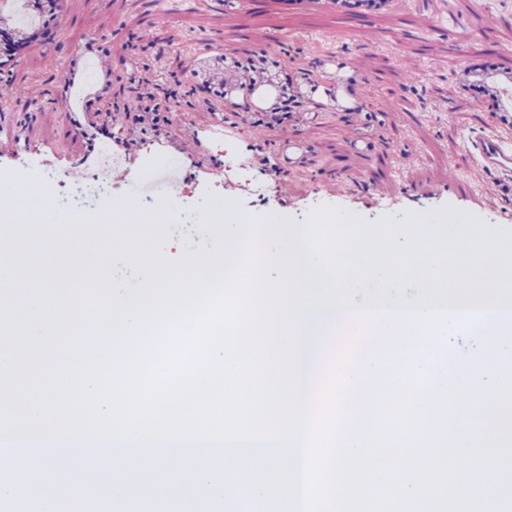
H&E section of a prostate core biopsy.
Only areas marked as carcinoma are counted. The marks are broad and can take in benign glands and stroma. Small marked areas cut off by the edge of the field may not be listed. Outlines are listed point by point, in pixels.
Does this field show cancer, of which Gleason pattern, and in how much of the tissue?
Yes: adenocarcinoma, Gleason pattern 4.
Pattern 4 in about 85% of the tissue.
No cribriform glands.
Pattern 4:
0,0 30,143 305,151 511,196 511,0